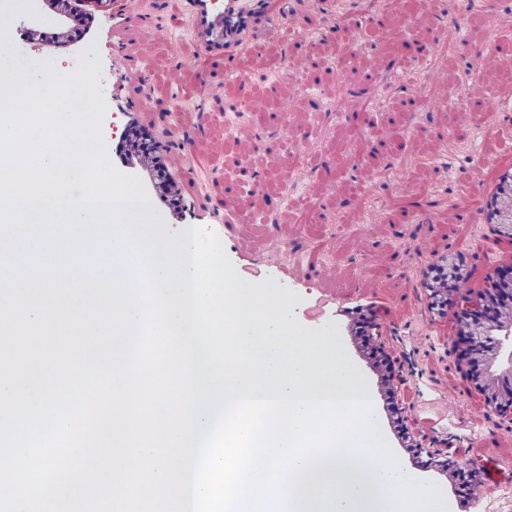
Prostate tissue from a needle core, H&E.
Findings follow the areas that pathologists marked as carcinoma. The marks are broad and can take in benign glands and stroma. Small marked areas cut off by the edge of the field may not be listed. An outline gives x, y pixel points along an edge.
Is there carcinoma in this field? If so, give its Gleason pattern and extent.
Benign prostatic tissue; no carcinoma.